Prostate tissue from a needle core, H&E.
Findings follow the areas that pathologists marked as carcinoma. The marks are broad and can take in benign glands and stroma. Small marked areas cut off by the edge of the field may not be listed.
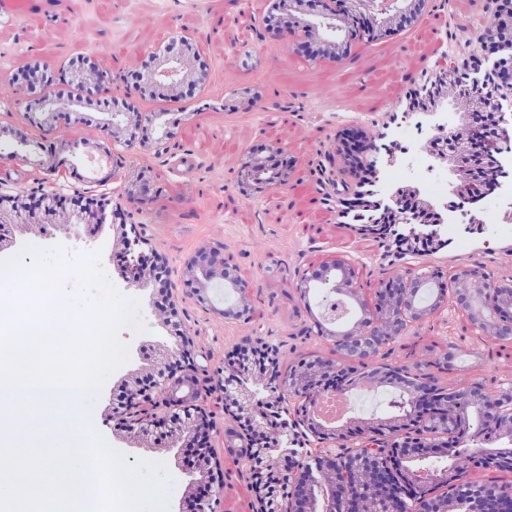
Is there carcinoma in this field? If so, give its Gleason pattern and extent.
Yes: adenocarcinoma of the prostate, Gleason pattern 3.
Pattern 3 in about 50% of the tissue.